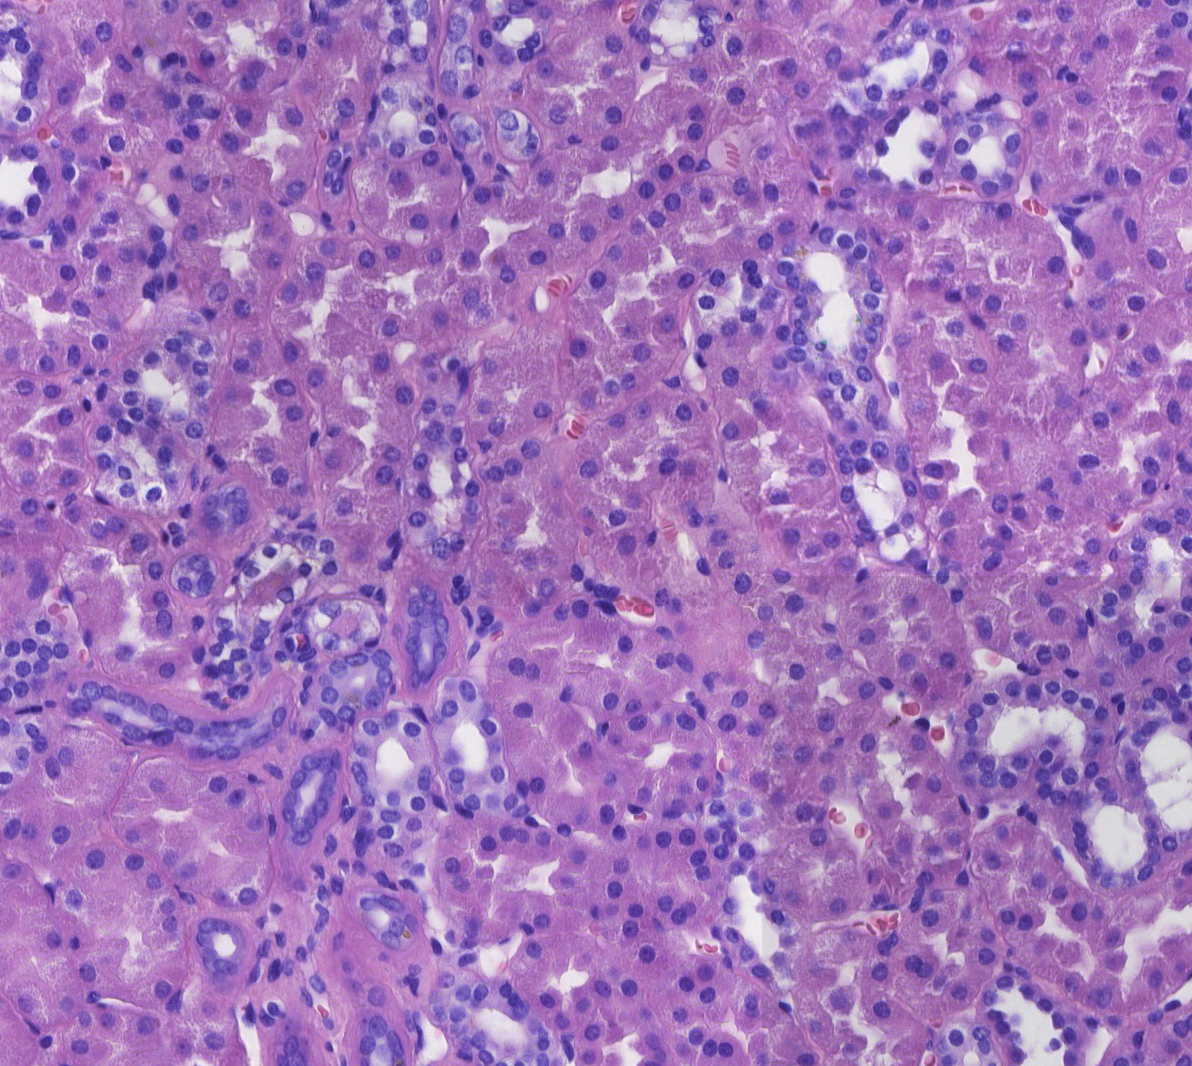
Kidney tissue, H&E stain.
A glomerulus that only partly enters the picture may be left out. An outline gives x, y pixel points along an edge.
No glomeruli in this field.